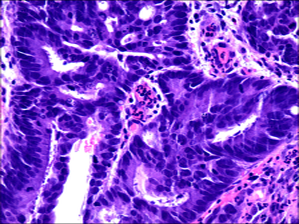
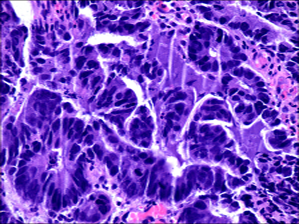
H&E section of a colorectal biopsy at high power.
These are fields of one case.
Impression: colorectal adenocarcinoma.